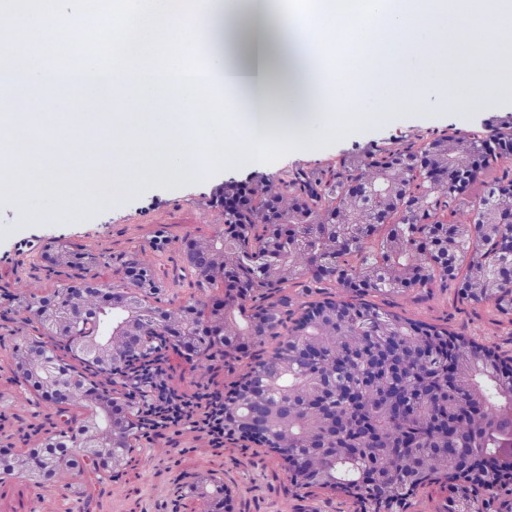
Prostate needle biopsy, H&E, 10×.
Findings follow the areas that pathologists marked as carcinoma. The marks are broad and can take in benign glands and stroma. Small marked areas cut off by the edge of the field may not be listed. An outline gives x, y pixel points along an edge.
Diagnosis: adenocarcinoma
Gleason pattern 4: about 70% of the tissue
There is a cribriform component.
Pattern 4:
198,306 150,310 166,301 165,293 136,260 116,263 116,287 99,283 101,260 87,243 61,241 39,251 44,269 62,270 74,280 64,287 0,289 0,310 27,318 0,331 0,362 58,423 47,437 0,449 0,489 19,478 49,489 82,478 84,460 98,483 119,480 133,456 130,417 136,401 129,393 111,397 95,375 126,374 164,347 184,360 200,360 207,349
166,488 165,511 239,511 239,501 233,489 207,470 182,472
511,116 489,120 488,139 460,131 399,156 348,154 359,176 327,204 291,204 276,172 216,193 243,260 216,266 188,245 185,255 220,290 208,343 254,361 220,399 225,435 352,511 394,511 449,485 440,511 511,511 509,368 454,326 363,300 426,301 465,262 458,308 511,318 511,167 465,196 500,152 511,160